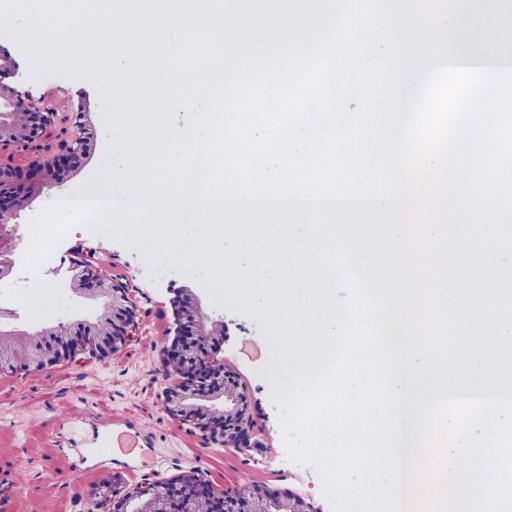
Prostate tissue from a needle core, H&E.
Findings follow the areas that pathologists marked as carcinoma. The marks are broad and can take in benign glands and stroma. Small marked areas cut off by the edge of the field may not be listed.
Benign prostatic tissue; no carcinoma.